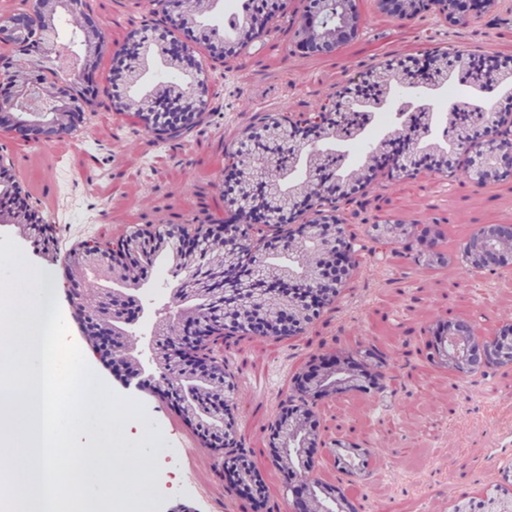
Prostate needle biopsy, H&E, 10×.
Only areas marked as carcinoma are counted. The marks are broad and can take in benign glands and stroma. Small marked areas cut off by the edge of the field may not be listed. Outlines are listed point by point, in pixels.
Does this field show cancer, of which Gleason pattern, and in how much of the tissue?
Yes: adenocarcinoma of the prostate, Gleason pattern 3.
Pattern 3 in about 20% of the tissue.
Pattern 3:
0,0 0,133 54,138 80,132 95,113 103,42 90,0
511,225 490,225 457,254 459,271 494,283 505,306 507,318 493,339 479,344 461,315 439,312 427,322 423,358 401,370 391,364 383,350 369,344 348,354 319,352 301,358 285,376 282,399 266,424 264,443 270,464 265,469 238,453 231,453 222,462 224,483 240,506 247,511 269,511 272,483 281,481 290,511 361,511 343,485 326,477 320,469 322,451 344,476 364,484 376,477 376,466 368,456 322,431 320,412 329,398 375,397 393,379 423,373 466,386 490,373 511,370
282,44 294,59 323,58 337,54 353,45 361,36 365,16 363,12 367,8 378,9 382,15 400,22 431,14 447,30 458,33 469,26 474,17 491,13 502,0 310,0 296,16 295,24 284,35
511,452 500,462 508,480 506,482 502,478 492,478 486,482 482,493 461,490 452,496 442,511 511,511